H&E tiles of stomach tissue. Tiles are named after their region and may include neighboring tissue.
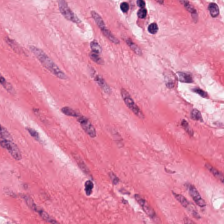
Tissue class: smooth muscle.